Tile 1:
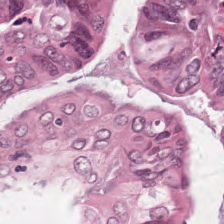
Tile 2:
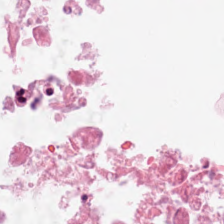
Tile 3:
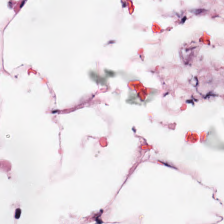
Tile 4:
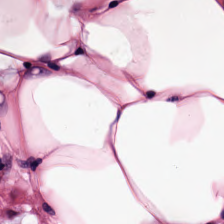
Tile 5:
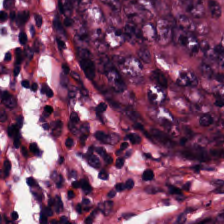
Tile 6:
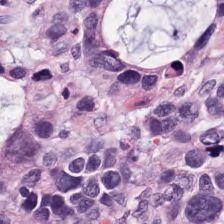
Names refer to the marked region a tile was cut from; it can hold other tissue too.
Stomach tissue of gastric cancer patients, hematoxylin and eosin.
Tile 1: tumor epithelium.
Tile 2: debris.
Tile 3: adipose tissue.
Tile 4: adipose tissue.
Tile 5: tumor epithelium.
Tile 6: tumor epithelium.